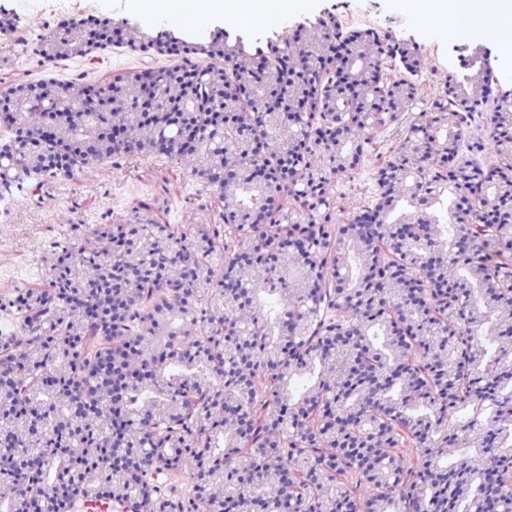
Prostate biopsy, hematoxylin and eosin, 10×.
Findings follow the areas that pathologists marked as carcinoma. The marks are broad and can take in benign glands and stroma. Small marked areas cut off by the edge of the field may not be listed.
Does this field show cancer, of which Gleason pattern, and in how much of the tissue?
Yes: prostatic adenocarcinoma, Gleason pattern 4.
Pattern 4 in nearly all of the tissue.
Cribriform pattern: absent.